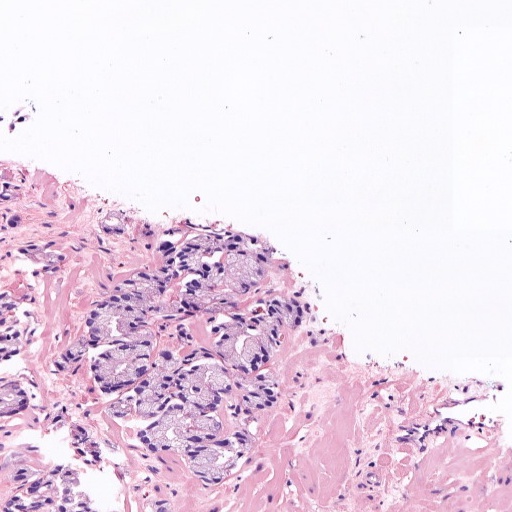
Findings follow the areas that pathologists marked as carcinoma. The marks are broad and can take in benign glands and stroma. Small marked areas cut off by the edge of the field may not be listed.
Prostate biopsy, hematoxylin and eosin, 10×.
Adenocarcinoma of the prostate, Gleason pattern 4 in about 30% of the tissue.
Cribriform pattern: absent.